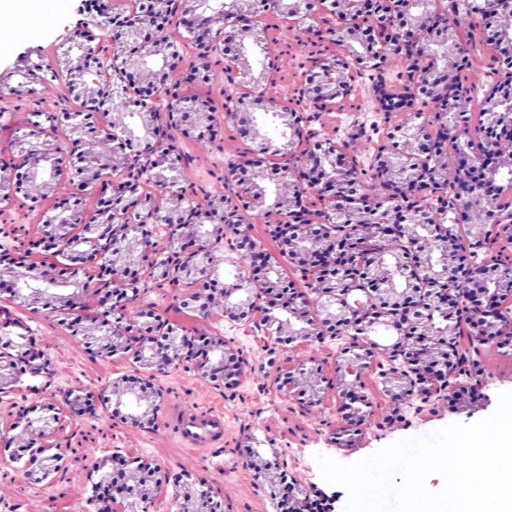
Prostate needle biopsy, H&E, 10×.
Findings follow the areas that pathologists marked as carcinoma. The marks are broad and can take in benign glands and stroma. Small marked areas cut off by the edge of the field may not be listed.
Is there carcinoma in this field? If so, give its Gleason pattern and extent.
Yes: prostatic adenocarcinoma, Gleason pattern 4.
Pattern 4 in nearly all of the tissue.